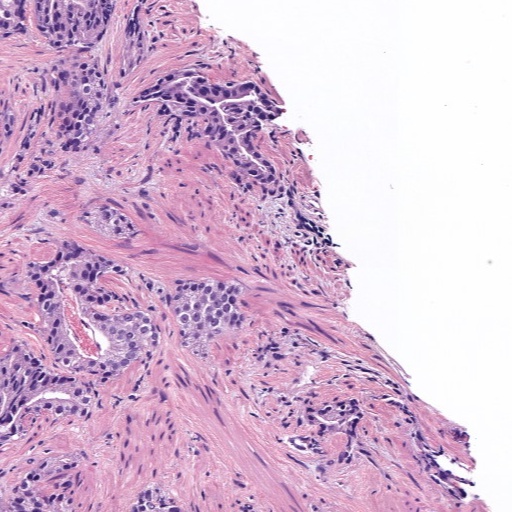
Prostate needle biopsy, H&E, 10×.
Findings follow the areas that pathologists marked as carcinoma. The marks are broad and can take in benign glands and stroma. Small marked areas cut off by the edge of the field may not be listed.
Adenocarcinoma of the prostate, Gleason pattern 4 in about 25% and pattern 3 in under 5% of the tissue.